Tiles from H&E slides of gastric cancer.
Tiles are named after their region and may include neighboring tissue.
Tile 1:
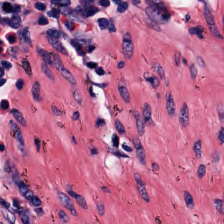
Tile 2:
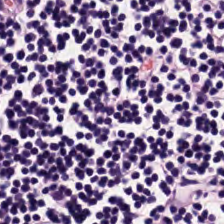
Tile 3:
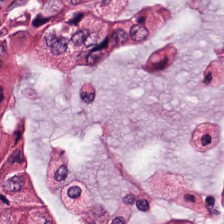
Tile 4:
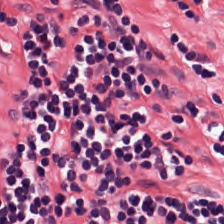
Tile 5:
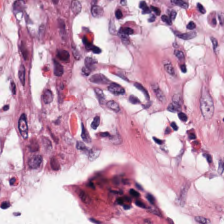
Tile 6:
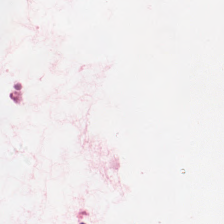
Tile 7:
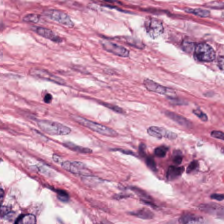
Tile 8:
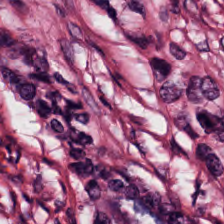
Tile 1: muscle.
Tile 2: lymphocyte aggregate.
Tile 3: mucus.
Tile 4: lymphocyte aggregate.
Tile 5: stroma.
Tile 6: mucus.
Tile 7: stroma.
Tile 8: tumor epithelium.